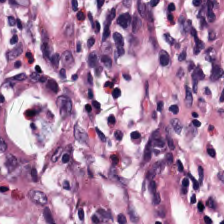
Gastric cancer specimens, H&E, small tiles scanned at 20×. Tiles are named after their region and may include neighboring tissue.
Region of stroma.
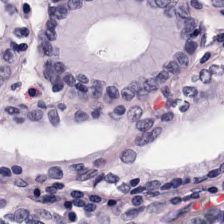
Region of normal gastric mucosa.